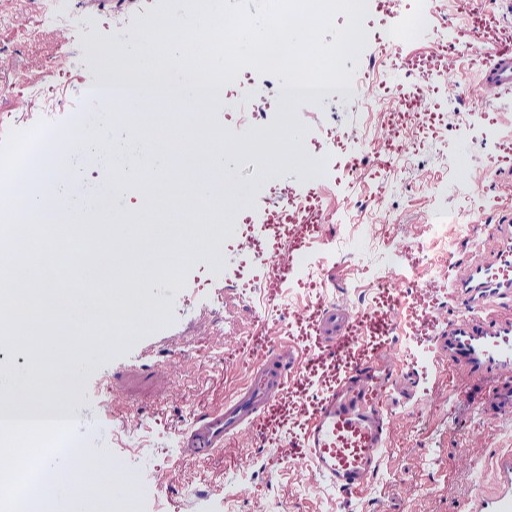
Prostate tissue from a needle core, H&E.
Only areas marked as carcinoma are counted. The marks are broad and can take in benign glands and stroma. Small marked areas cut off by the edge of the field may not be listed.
No carcinoma. Benign prostate.